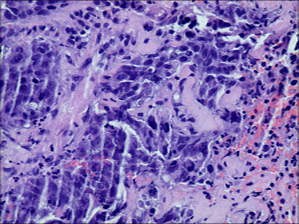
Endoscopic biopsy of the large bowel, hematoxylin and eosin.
This is adenocarcinoma.